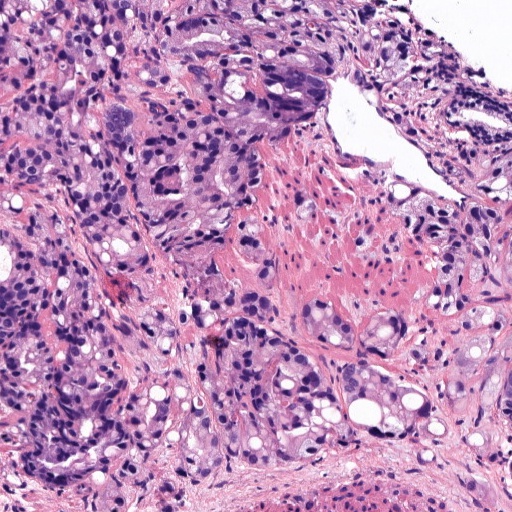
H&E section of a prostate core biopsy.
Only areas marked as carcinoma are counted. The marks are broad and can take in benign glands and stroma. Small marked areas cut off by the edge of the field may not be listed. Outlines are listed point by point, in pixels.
Adenocarcinoma, Gleason pattern 4 in about 10% of the tissue.
Pattern 4:
201,334 194,378 233,463 255,471 296,467 325,448 340,455 355,442 356,431 377,442 406,443 422,468 436,463 418,437 432,403 407,379 388,378 353,355 356,332 339,303 323,296 299,300 292,314 296,341 282,331 275,301 256,289 242,294 236,313